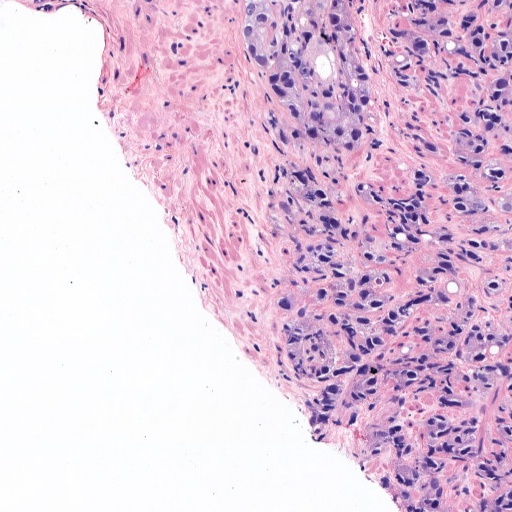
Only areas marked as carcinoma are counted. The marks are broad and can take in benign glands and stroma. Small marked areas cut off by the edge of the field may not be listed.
Prostate tissue from a needle core, H&E.
Diagnosis: adenocarcinoma of the prostate
Gleason pattern 5: about 55% of the tissue